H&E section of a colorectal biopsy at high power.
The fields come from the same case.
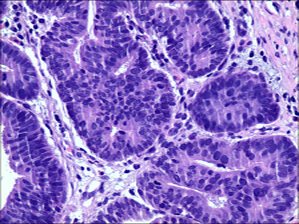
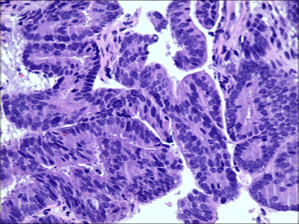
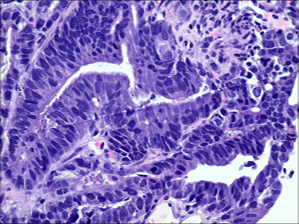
Impression: adenocarcinoma.